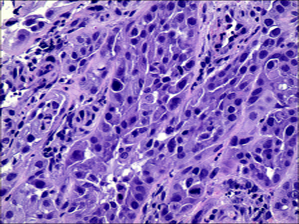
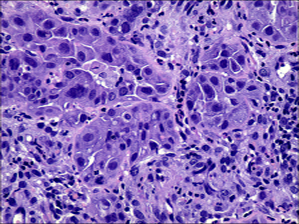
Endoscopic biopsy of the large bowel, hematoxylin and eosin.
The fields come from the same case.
Impression: colorectal adenocarcinoma.